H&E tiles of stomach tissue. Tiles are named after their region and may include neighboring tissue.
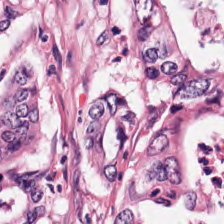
Tissue type: tumor epithelium.
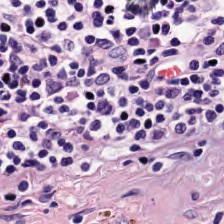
Tissue type: lymphocyte aggregate.